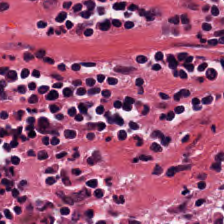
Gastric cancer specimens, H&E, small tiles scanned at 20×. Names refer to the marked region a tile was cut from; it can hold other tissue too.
Tissue class: lymphocyte aggregate.
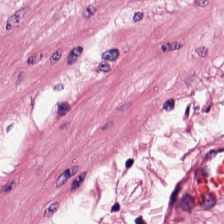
Tissue class: muscle.